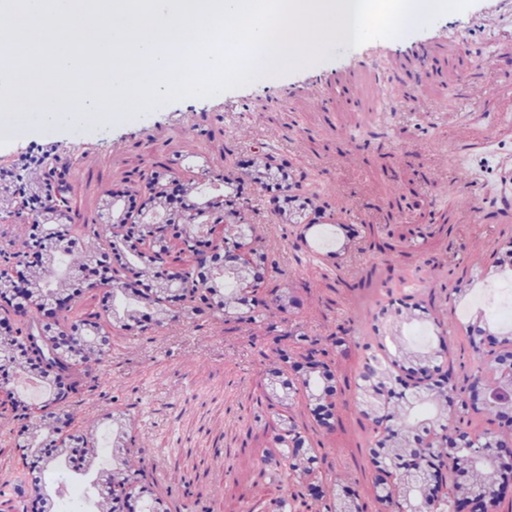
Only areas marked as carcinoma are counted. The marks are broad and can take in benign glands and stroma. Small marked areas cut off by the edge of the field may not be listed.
Prostate tissue from a needle core, H&E.
Adenocarcinoma of the prostate, Gleason pattern 4 in about 60% of the tissue.
No cribriform glands.